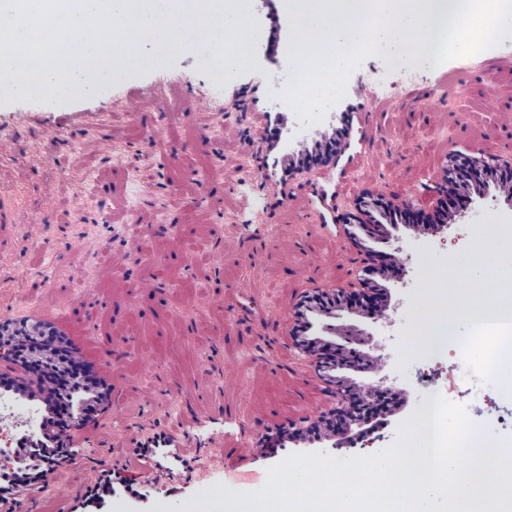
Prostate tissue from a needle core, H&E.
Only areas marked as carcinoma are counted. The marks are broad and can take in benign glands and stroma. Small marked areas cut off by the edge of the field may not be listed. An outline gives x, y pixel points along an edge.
No carcinoma. Benign prostate.